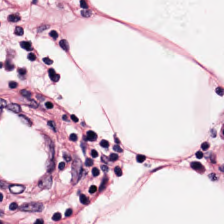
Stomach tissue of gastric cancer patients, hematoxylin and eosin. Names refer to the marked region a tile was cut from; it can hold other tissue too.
Region of adipose tissue.
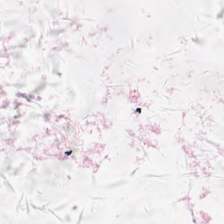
Region of mucus.
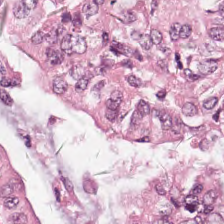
Region of tumor epithelium.
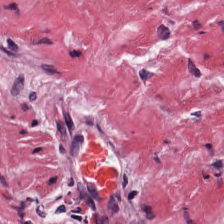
Region of muscle.
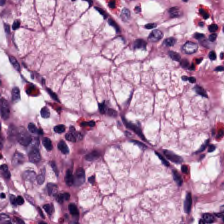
Region of normal mucosa.
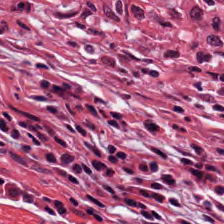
Region of stroma.